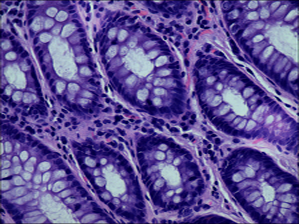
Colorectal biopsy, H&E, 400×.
The tissue shows bland colorectal crypts without dysplasia.